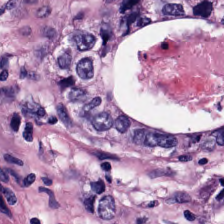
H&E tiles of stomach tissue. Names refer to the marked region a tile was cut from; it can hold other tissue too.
Tissue type: tumor epithelium.